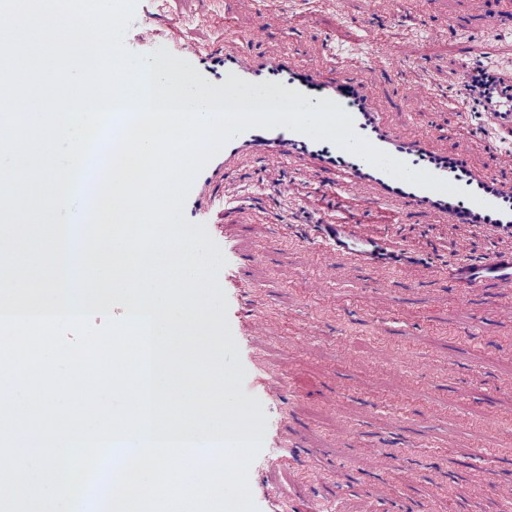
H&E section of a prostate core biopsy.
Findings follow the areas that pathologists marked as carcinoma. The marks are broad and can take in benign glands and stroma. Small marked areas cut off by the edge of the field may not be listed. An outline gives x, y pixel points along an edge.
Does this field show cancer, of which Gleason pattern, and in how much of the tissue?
Benign prostatic tissue; no carcinoma.